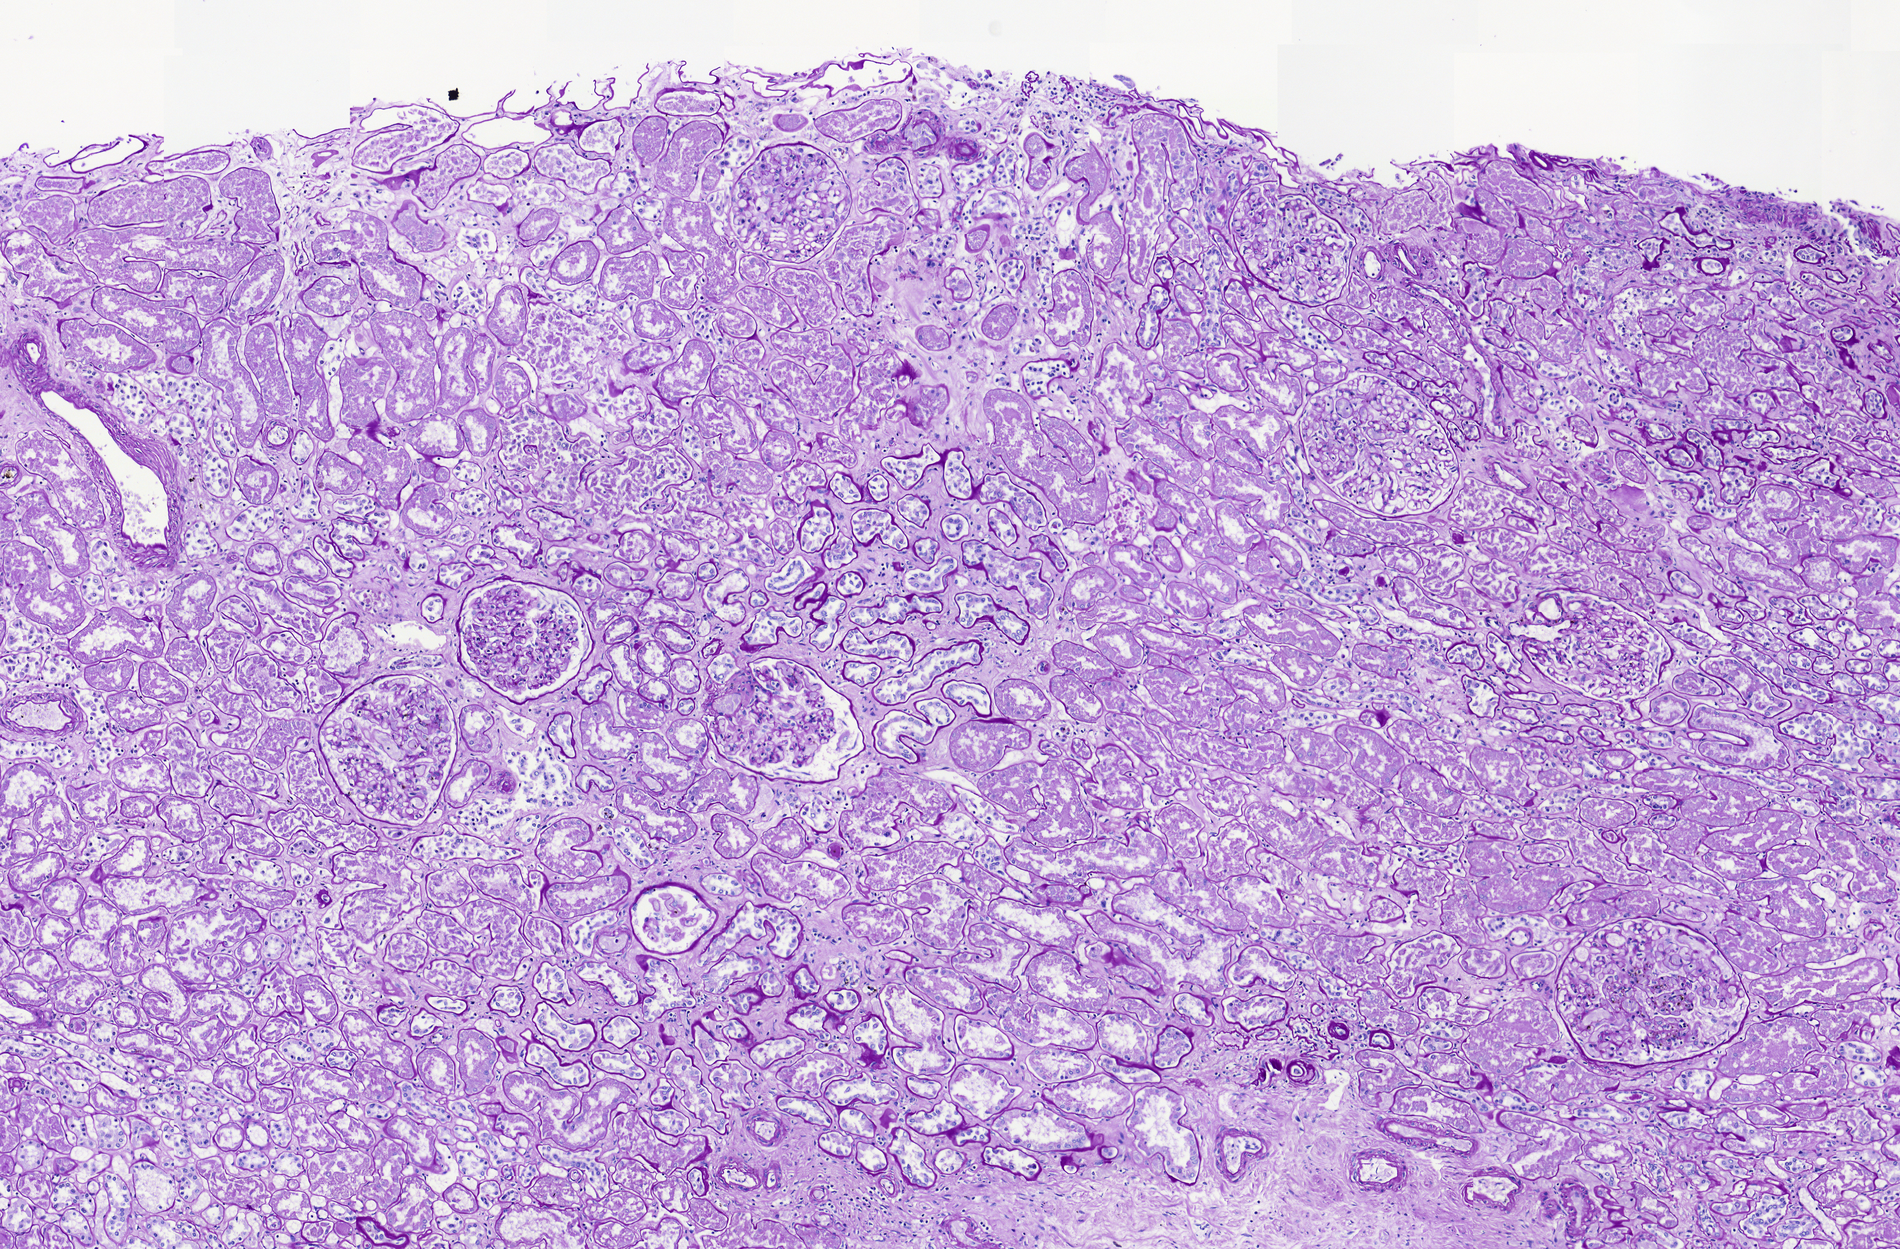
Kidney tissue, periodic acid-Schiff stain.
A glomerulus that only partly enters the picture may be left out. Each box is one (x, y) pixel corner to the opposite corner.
9 glomeruli, none sclerosed.
Normal:
- (317, 668) to (452, 826)
- (451, 578) to (594, 702)
- (629, 882) to (718, 955)
- (702, 657) to (863, 786)
- (728, 140) to (854, 263)
- (1229, 180) to (1351, 305)
- (1298, 370) to (1464, 521)
- (1513, 587) to (1673, 703)
- (1555, 916) to (1748, 1070)